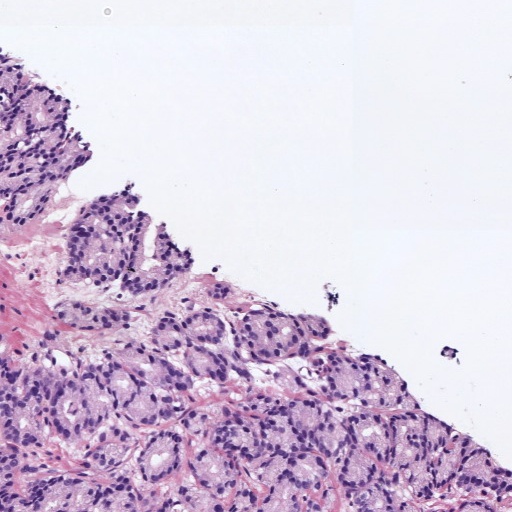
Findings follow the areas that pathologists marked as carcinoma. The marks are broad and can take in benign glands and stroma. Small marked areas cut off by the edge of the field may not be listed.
Prostate tissue from a needle core, H&E.
Prostatic adenocarcinoma, Gleason pattern 4 in nearly all of the tissue.
Cribriform pattern: absent.